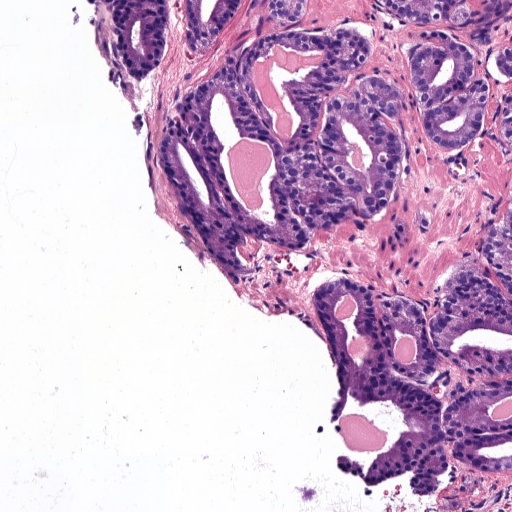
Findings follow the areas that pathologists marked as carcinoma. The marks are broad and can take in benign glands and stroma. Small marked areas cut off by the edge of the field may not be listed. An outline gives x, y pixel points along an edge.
H&E section of a prostate core biopsy.
Diagnosis: prostatic adenocarcinoma
Gleason pattern 4: about 30% of the tissue
Gleason pattern 3: about 15% of the tissue
Cribriform pattern: absent.
Pattern 4:
350,26 330,34 269,32 236,57 228,54 213,76 180,97 178,122 158,149 159,170 228,274 273,251 297,251 283,248 310,238 306,247 316,231 353,215 374,218 394,195 401,144 390,122 402,117 403,95 379,74 362,76 348,97 338,92 370,57
Pattern 3:
241,0 183,0 183,57 187,63 202,55 210,47 225,22 240,5
511,172 499,213 477,232 477,270 451,273 436,313 427,320 420,305 387,295 376,311 385,355 402,379 423,384 454,367 475,384 448,402 439,428 456,442 450,456 486,475 511,472